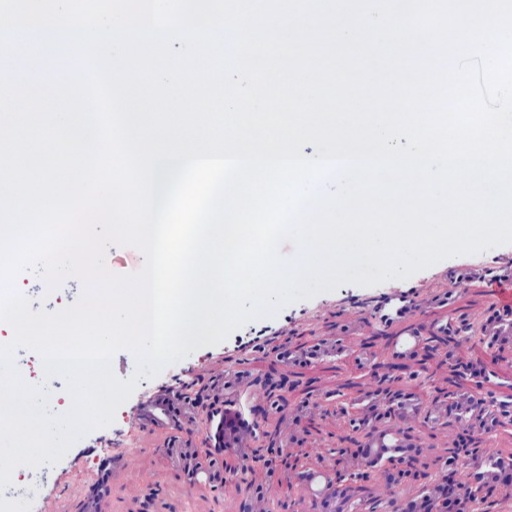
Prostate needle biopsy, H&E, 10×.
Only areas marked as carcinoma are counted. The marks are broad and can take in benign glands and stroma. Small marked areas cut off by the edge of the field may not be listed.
Prostatic adenocarcinoma, Gleason pattern 4 in about 65% of the tissue.
No cribriform glands.